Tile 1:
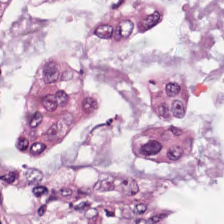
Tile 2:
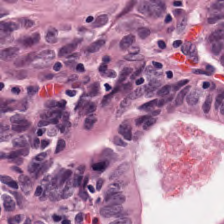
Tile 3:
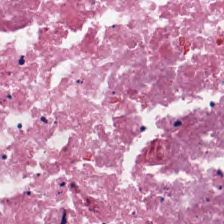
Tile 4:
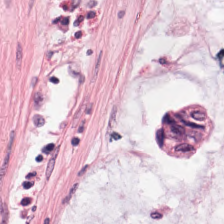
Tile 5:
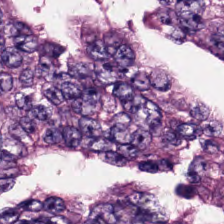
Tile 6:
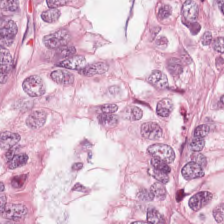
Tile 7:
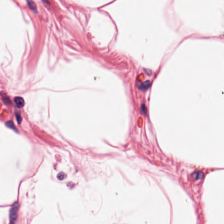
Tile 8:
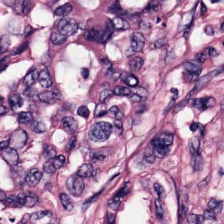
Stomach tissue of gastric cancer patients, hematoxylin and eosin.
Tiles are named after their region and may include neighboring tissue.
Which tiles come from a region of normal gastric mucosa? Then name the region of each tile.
None of them.
Tile 1: tumor epithelium.
Tile 2: tumor epithelium.
Tile 3: debris.
Tile 4: mucin.
Tile 5: tumor epithelium.
Tile 6: tumor epithelium.
Tile 7: adipose tissue.
Tile 8: tumor epithelium.